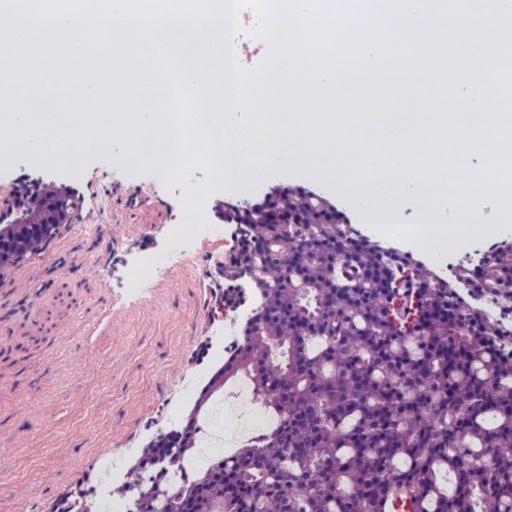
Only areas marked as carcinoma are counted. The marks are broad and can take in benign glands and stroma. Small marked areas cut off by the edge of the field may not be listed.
Prostate tissue from a needle core, H&E.
Diagnosis: adenocarcinoma of the prostate
Gleason pattern 4: about 60% of the tissue
There is a cribriform component.